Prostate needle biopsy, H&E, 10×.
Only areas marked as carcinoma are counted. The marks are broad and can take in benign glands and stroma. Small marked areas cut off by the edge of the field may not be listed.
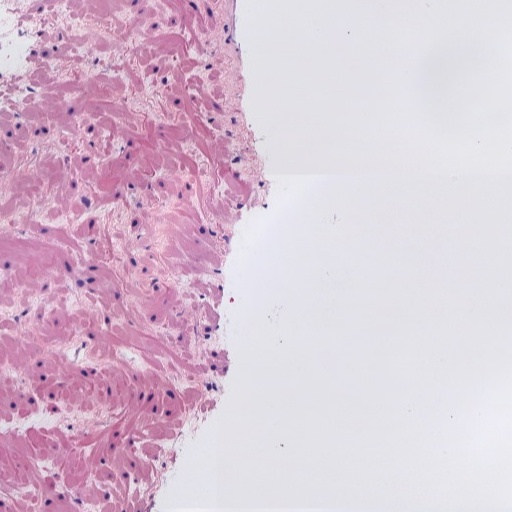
Benign prostatic tissue; no carcinoma.